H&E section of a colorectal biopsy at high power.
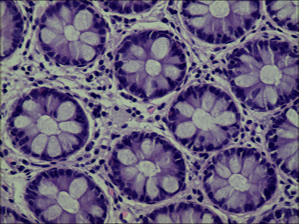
Findings: bland colorectal crypts without dysplasia.